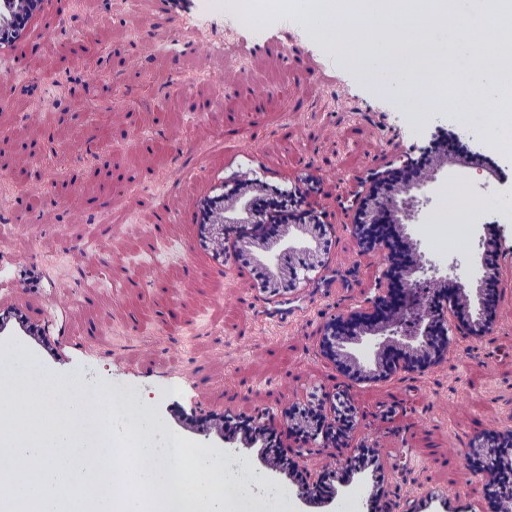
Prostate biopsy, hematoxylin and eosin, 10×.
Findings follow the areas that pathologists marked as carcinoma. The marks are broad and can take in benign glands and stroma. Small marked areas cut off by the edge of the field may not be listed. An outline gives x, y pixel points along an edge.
No carcinoma. Benign prostate.